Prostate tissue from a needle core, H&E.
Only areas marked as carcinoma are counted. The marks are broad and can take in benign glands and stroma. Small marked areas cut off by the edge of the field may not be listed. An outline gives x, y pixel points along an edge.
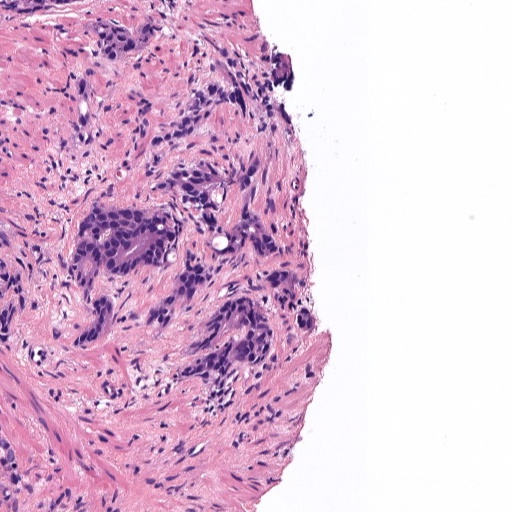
Adenocarcinoma, Gleason pattern 4 in about 70% of the tissue.
Pattern 4:
0,0 0,345 23,309 65,352 160,333 160,382 207,392 316,336 298,76 256,0